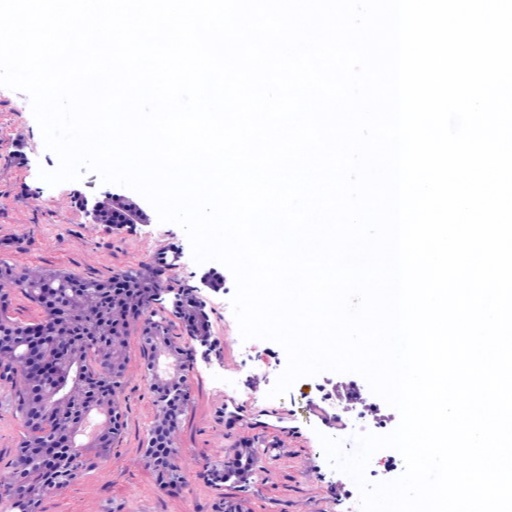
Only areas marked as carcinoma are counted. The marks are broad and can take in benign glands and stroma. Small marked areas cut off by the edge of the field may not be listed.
Prostate needle biopsy, H&E, 10×.
Adenocarcinoma of the prostate, Gleason pattern 4 in about 65% of the tissue.